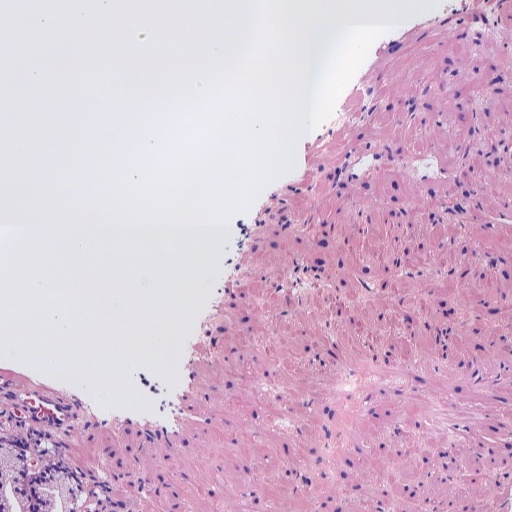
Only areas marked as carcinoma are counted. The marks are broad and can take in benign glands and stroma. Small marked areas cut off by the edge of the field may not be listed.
H&E section of a prostate core biopsy.
No carcinoma. Benign prostate.